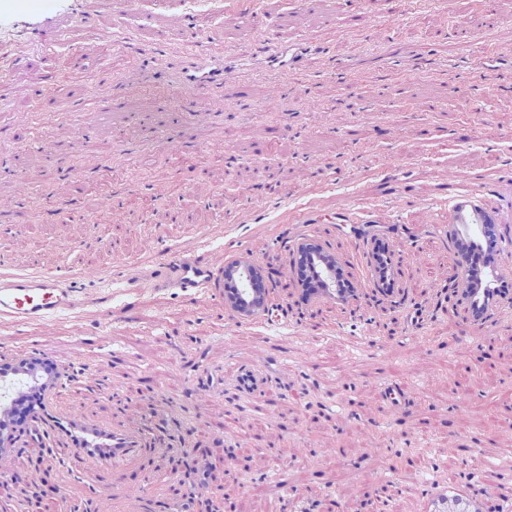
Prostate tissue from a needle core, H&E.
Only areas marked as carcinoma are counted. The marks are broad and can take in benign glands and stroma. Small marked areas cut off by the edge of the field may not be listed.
No carcinoma. Benign prostate.